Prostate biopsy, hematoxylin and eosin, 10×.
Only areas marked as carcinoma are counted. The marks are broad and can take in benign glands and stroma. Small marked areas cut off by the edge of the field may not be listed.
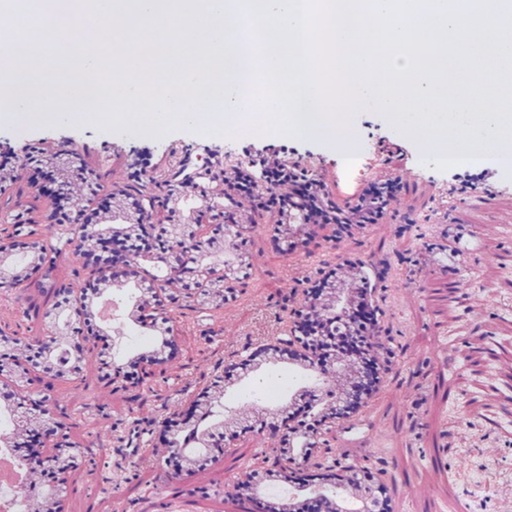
Diagnosis: adenocarcinoma of the prostate
Gleason pattern 4: nearly all of the tissue